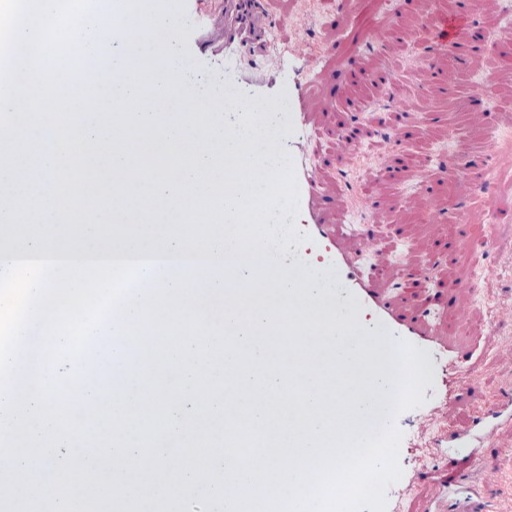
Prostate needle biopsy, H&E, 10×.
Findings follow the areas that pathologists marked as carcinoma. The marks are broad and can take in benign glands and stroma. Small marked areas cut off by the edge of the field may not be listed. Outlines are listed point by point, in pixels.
Benign prostatic tissue; no carcinoma.